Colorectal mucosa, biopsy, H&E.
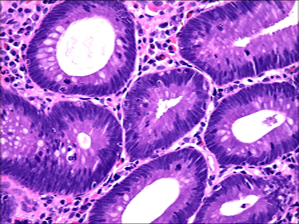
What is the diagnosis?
Low-grade dysplasia (intraepithelial neoplasia).